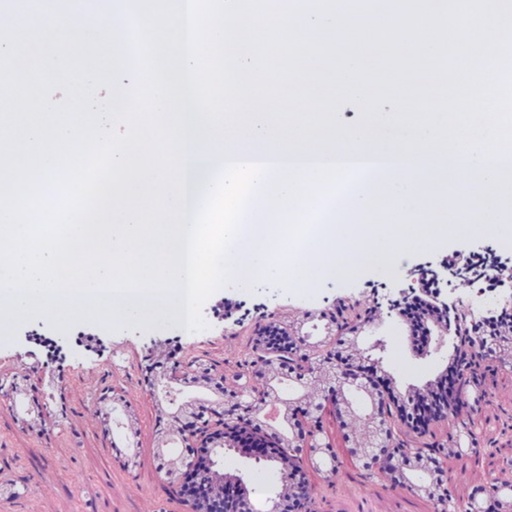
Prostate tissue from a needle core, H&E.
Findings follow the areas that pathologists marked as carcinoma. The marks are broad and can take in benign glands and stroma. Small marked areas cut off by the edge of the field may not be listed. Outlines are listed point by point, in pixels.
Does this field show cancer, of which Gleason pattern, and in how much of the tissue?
Yes: adenocarcinoma, Gleason pattern 4.
Pattern 4 in about 75% of the tissue.
Cribriform pattern: absent.
Pattern 4:
(511, 344) (452, 329) (462, 315) (398, 301) (357, 332) (315, 315) (239, 334) (241, 378) (175, 339) (150, 346) (134, 381) (87, 395) (54, 360) (0, 383) (1, 409) (29, 439) (0, 458) (0, 500) (21, 509) (46, 496) (50, 445) (98, 433) (123, 480) (80, 492) (78, 511) (109, 511) (134, 482) (150, 511) (511, 511) (511, 425) (486, 389) (511, 379)